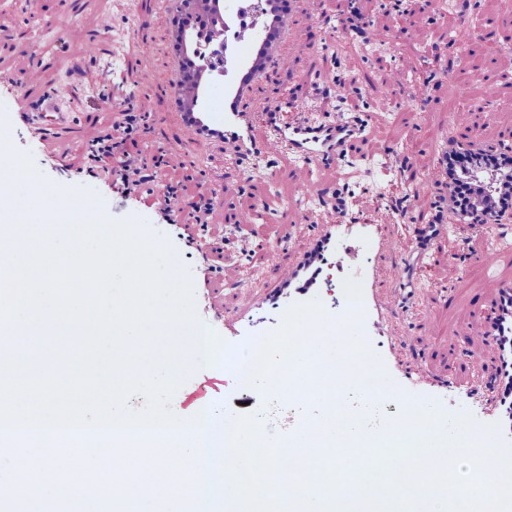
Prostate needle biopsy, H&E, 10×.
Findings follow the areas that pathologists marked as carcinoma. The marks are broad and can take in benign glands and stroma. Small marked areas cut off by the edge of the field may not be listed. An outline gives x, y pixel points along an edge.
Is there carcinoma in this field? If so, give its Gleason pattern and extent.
Benign prostatic tissue; no carcinoma.